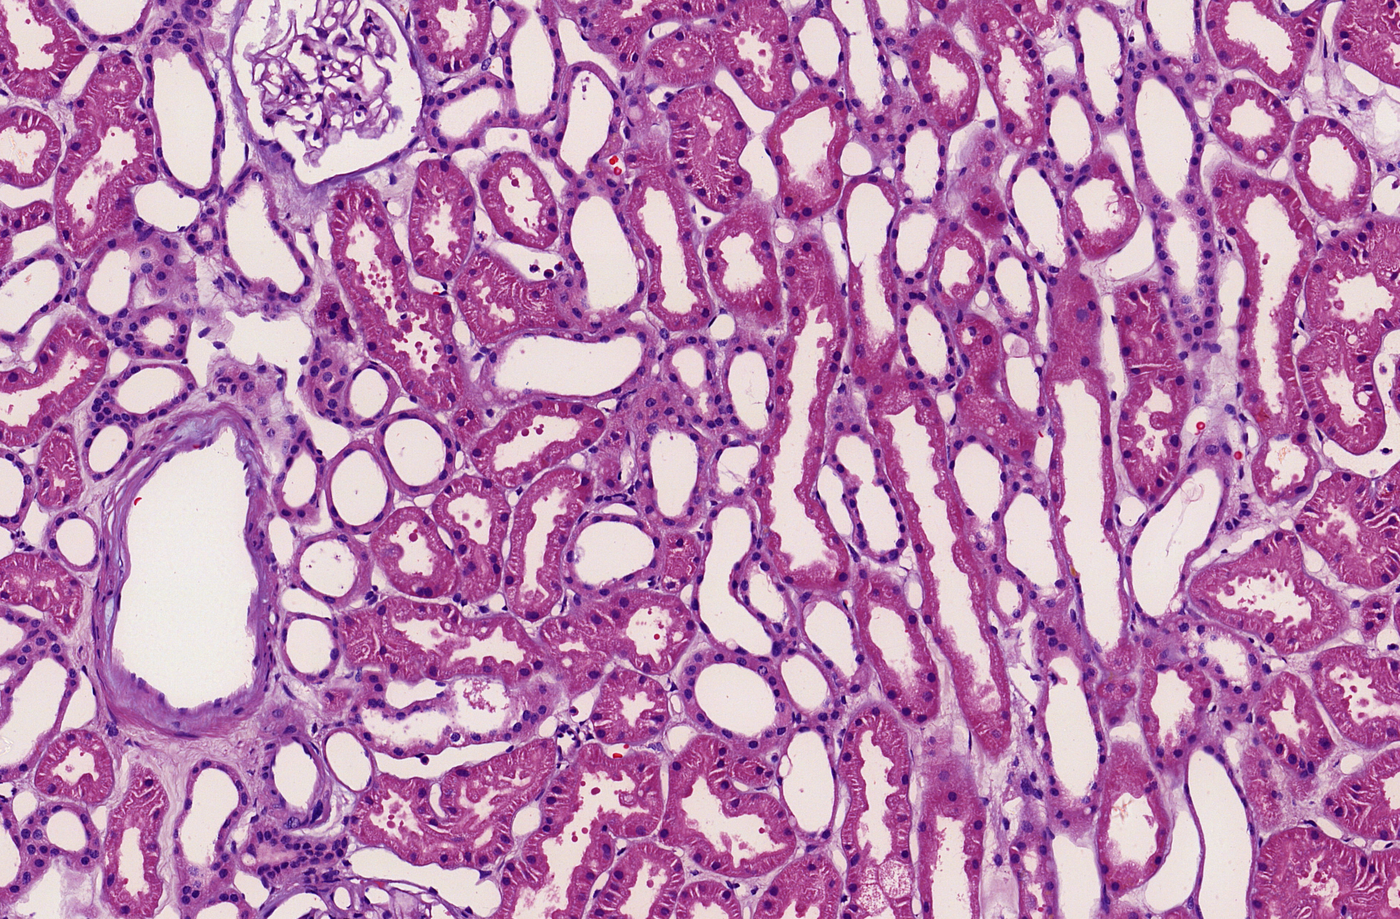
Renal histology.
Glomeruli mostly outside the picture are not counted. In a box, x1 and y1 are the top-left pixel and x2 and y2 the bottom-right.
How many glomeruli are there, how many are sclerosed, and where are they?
One non-sclerosed glomerulus.
Non-sclerosed:
- x1=211 y1=0 x2=433 y2=193 (cut by the edge)